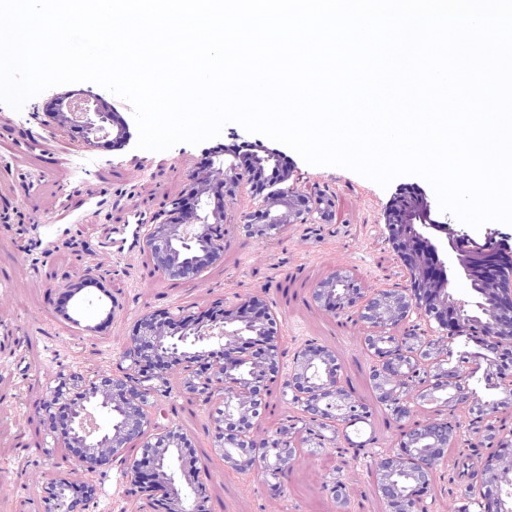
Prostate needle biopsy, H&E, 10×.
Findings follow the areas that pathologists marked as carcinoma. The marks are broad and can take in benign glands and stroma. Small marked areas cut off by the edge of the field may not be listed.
Diagnosis: prostatic adenocarcinoma
Gleason pattern 4: about 25% of the tissue